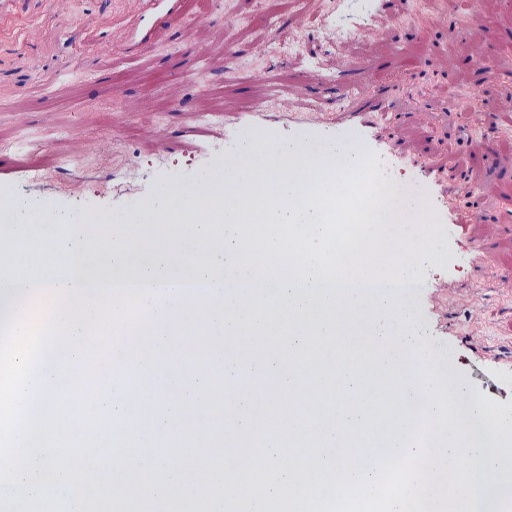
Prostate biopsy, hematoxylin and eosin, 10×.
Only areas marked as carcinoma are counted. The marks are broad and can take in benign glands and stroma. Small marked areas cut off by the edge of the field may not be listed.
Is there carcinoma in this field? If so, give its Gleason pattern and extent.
No carcinoma. Benign prostate.